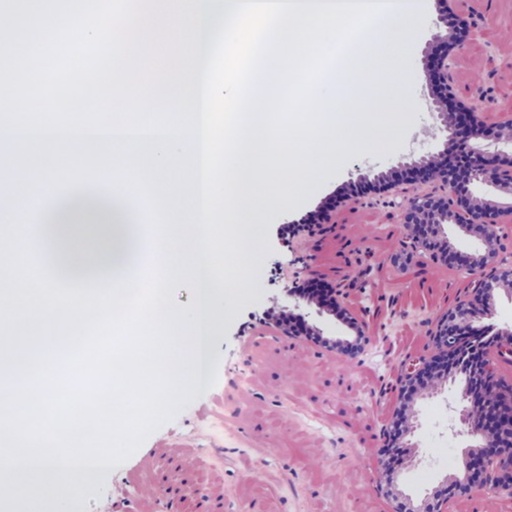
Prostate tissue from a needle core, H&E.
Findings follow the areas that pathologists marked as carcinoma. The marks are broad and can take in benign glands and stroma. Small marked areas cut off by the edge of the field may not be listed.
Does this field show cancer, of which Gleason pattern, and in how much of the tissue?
Benign prostatic tissue; no carcinoma.